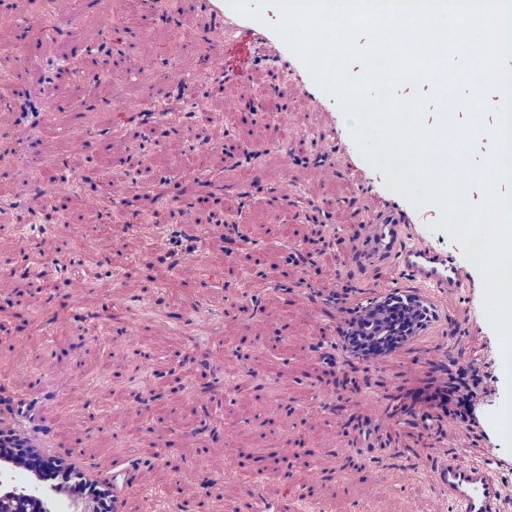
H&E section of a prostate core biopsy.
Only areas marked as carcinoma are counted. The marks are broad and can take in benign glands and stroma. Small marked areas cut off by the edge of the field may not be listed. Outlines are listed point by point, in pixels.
Benign prostatic tissue; no carcinoma.